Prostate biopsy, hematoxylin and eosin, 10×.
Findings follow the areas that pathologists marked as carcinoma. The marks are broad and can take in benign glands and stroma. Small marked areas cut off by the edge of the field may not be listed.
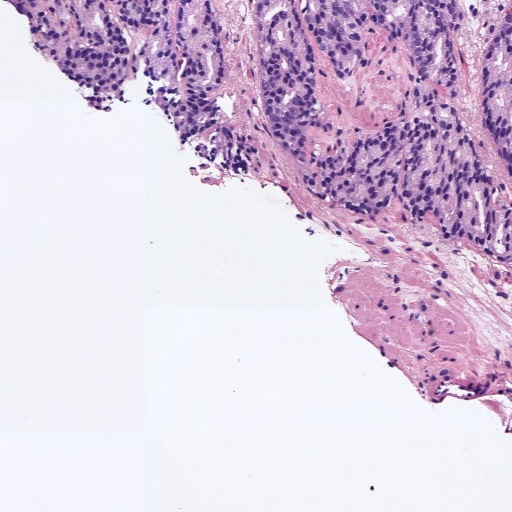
Adenocarcinoma of the prostate, Gleason pattern 4 in nearly all of the tissue.